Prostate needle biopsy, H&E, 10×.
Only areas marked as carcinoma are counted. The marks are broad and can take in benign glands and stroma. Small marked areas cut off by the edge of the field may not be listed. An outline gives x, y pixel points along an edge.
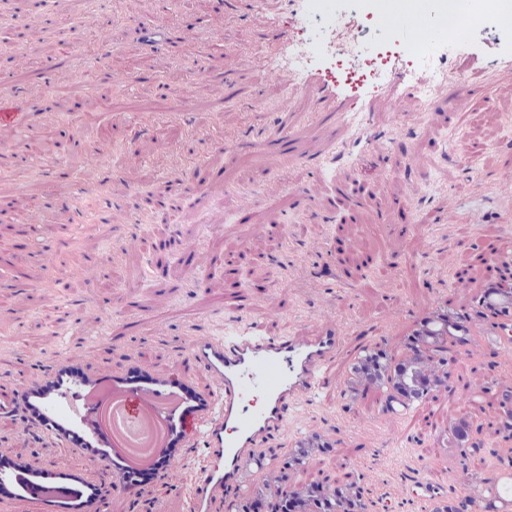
Prostatic adenocarcinoma, Gleason pattern 4 in about 15% of the tissue.
No cribriform glands.
Pattern 4:
511,240 470,298 398,342 358,346 334,416 247,447 225,511 511,511